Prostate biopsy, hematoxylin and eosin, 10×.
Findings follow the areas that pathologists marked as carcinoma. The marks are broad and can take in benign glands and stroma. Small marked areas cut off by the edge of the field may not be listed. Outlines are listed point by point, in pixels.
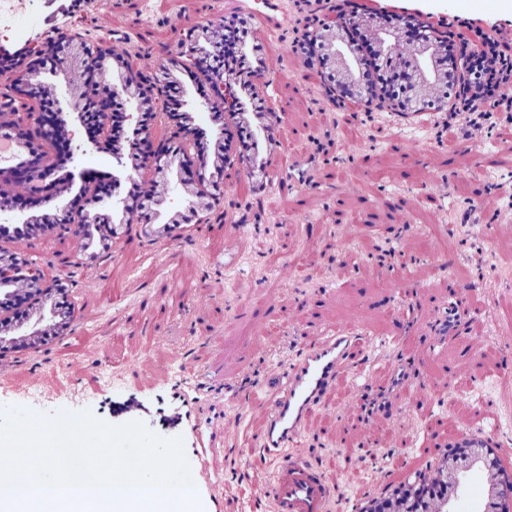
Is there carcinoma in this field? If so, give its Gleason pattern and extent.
No carcinoma. Benign prostate.